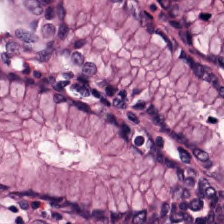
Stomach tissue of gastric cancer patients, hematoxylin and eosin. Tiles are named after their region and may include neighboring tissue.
Tissue class: normal gastric mucosa.
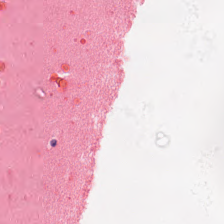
Tissue class: debris.
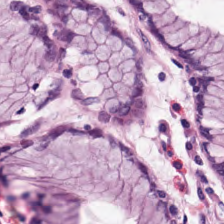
Tissue class: normal gastric mucosa.
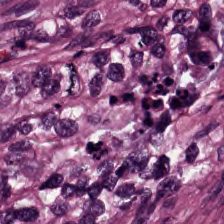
Tissue class: tumor epithelium.
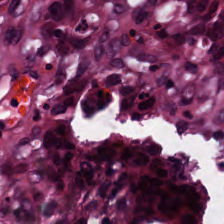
Tissue class: tumor epithelium.
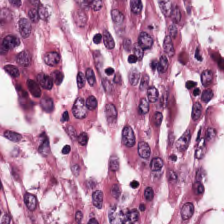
Tissue class: tumor epithelium.